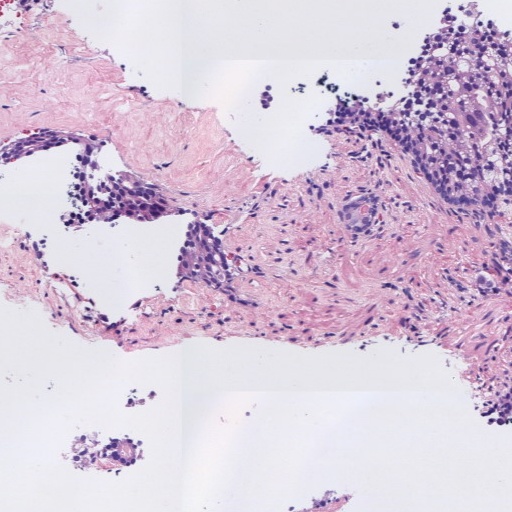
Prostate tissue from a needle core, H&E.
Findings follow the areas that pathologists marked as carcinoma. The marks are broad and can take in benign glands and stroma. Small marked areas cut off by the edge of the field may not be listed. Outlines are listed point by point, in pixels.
Prostatic adenocarcinoma, Gleason pattern 4 in about 25% of the tissue.
Cribriform glands are present.
Pattern 4:
98,136 68,127 12,136 0,141 0,176 6,173 6,168 10,165 29,159 36,154 48,153 61,146 79,145 80,143 87,151 86,161 90,161 99,148
81,184 69,211 69,218 76,224 100,224 123,215 160,214 193,218 195,226 184,242 178,278 183,288 196,288 211,295 221,296 232,303 238,312 263,312 262,303 252,300 238,288 227,252 203,215 161,195 152,184 125,167 108,167 89,191
456,15 420,40 389,106 366,114 348,96 334,95 308,132 323,143 377,138 416,170 441,207 458,215 492,212 501,276 474,269 472,280 494,293 511,288 511,234 502,212 503,192 511,189 511,35